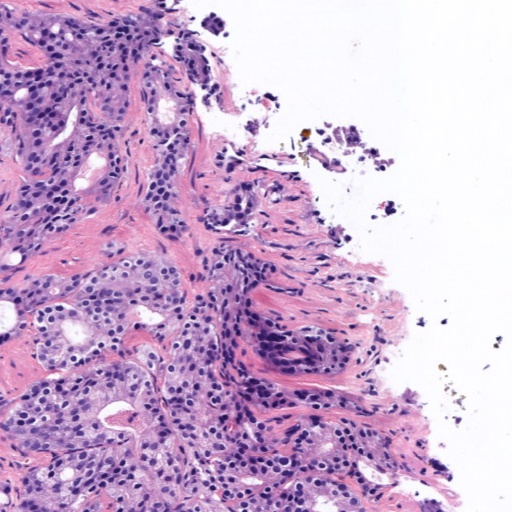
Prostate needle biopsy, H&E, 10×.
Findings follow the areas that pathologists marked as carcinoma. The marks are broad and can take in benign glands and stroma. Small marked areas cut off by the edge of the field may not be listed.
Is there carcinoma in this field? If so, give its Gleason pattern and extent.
Yes: adenocarcinoma of the prostate, Gleason pattern 4.
Pattern 4 in about 80% of the tissue.
Cribriform pattern: absent.